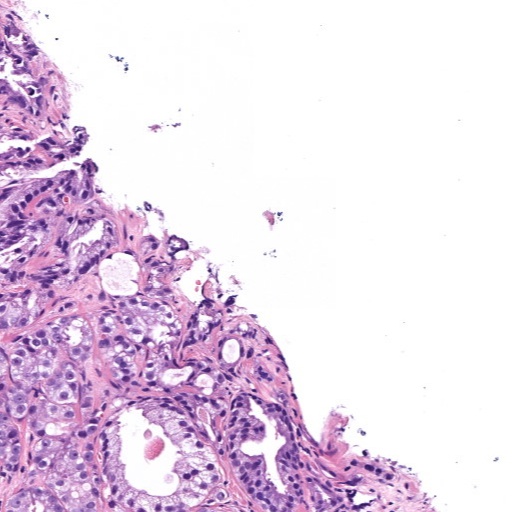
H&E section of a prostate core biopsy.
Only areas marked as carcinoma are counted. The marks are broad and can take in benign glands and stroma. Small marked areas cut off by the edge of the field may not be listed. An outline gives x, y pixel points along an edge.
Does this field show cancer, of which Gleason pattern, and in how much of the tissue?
Yes: prostatic adenocarcinoma, Gleason pattern 4.
Pattern 4 in about 30% of the tissue.
Cribriform pattern: absent.
Pattern 4:
3,287 0,511 108,511 96,447 100,419 151,374 155,360 182,353 185,313 163,295 143,293 90,315 50,317 51,284